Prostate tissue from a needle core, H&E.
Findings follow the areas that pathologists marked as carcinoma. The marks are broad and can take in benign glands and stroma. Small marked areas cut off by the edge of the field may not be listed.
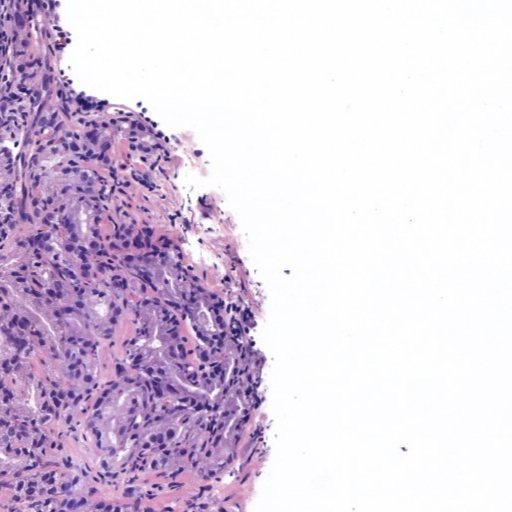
Adenocarcinoma, Gleason pattern 4 in about 85% of the tissue.
Cribriform pattern: absent.